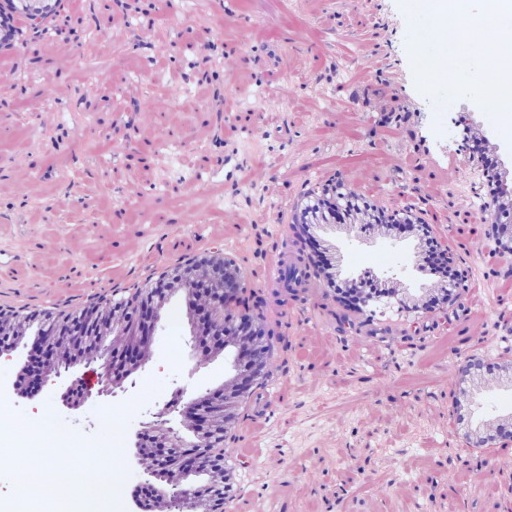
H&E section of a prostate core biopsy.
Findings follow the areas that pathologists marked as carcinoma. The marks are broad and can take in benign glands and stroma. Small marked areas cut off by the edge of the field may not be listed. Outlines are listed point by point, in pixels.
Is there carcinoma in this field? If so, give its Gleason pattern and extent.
No carcinoma. Benign prostate.